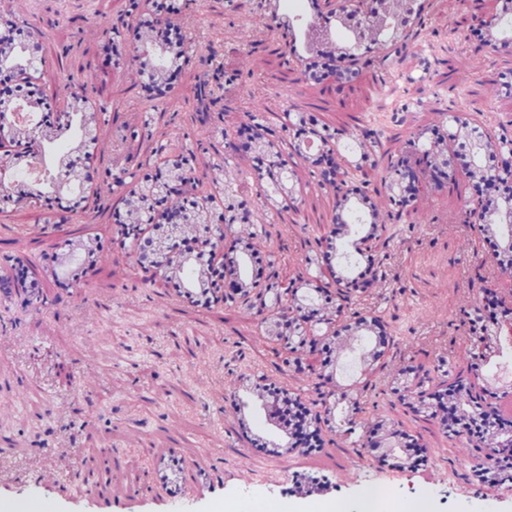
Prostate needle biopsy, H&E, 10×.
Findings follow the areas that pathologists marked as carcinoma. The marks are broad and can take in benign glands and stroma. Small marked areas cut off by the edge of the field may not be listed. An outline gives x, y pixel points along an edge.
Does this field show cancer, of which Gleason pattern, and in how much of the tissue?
Yes: prostatic adenocarcinoma, Gleason pattern 4.
Pattern 4 in about 70% of the tissue.
Cribriform pattern: absent.
Pattern 4:
0,7 0,298 36,304 93,267 98,127 83,96 48,81 44,41
123,0 98,39 142,134 108,174 116,242 151,299 245,330 231,435 292,472 352,456 511,488 511,0 269,0 292,113 189,152 160,143 200,56 190,0